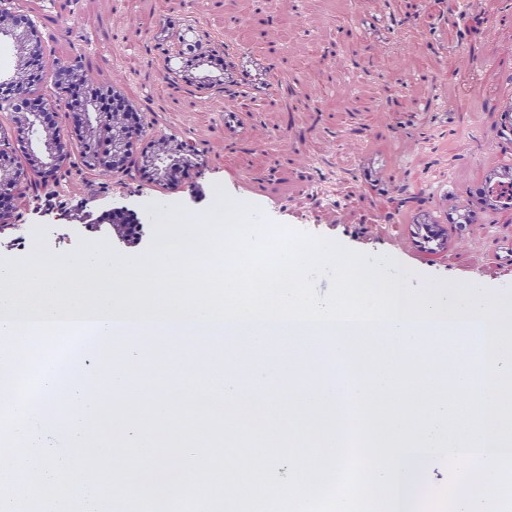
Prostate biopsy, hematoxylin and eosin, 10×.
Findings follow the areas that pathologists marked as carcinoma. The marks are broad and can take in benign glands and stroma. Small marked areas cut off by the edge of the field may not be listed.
Adenocarcinoma of the prostate, Gleason pattern 3 in about 30% of the tissue.